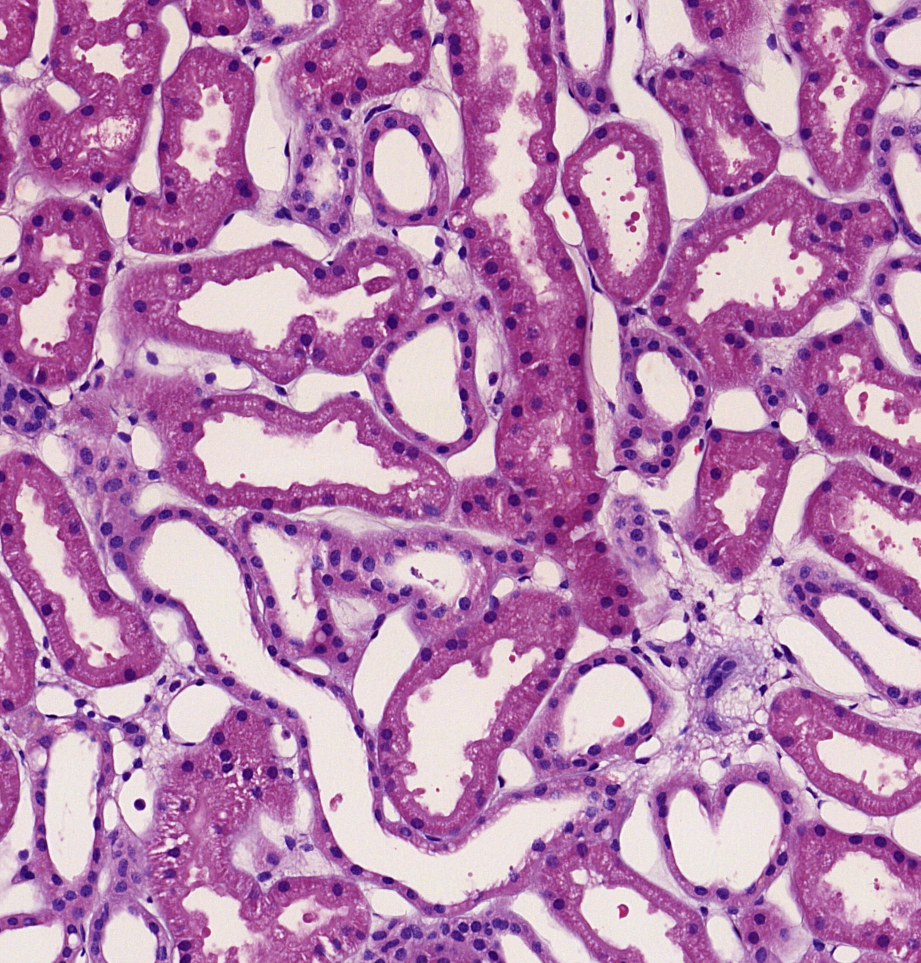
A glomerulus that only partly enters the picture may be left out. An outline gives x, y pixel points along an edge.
Kidney tissue section.
No glomeruli in this field.